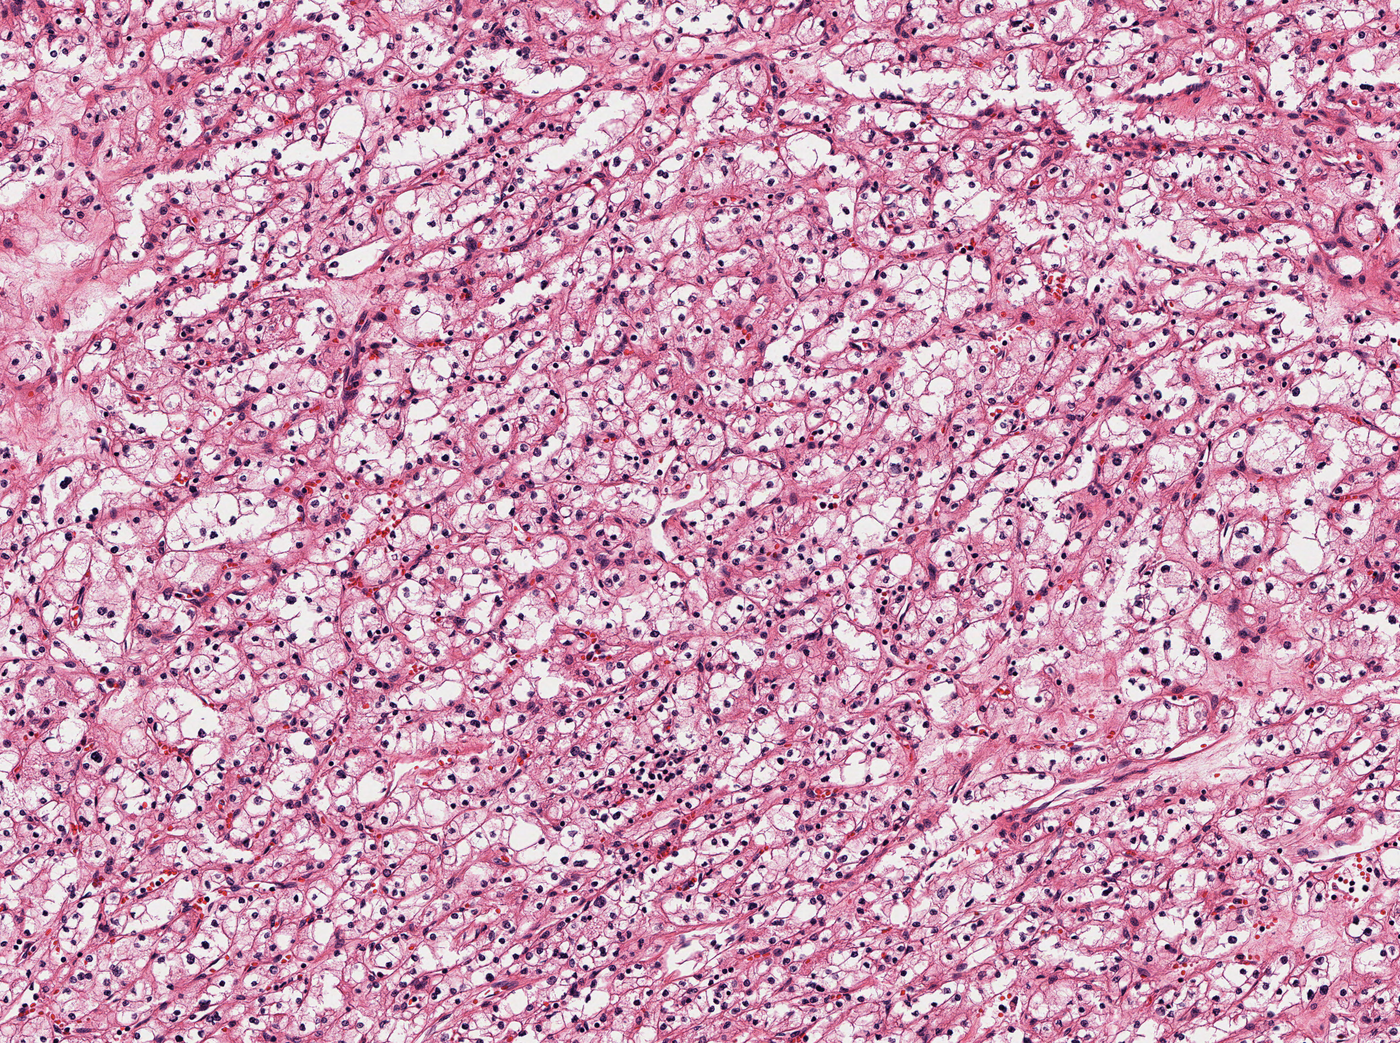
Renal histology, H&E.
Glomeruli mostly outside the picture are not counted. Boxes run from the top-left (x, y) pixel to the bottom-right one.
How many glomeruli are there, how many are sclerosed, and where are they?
No glomeruli in this field.